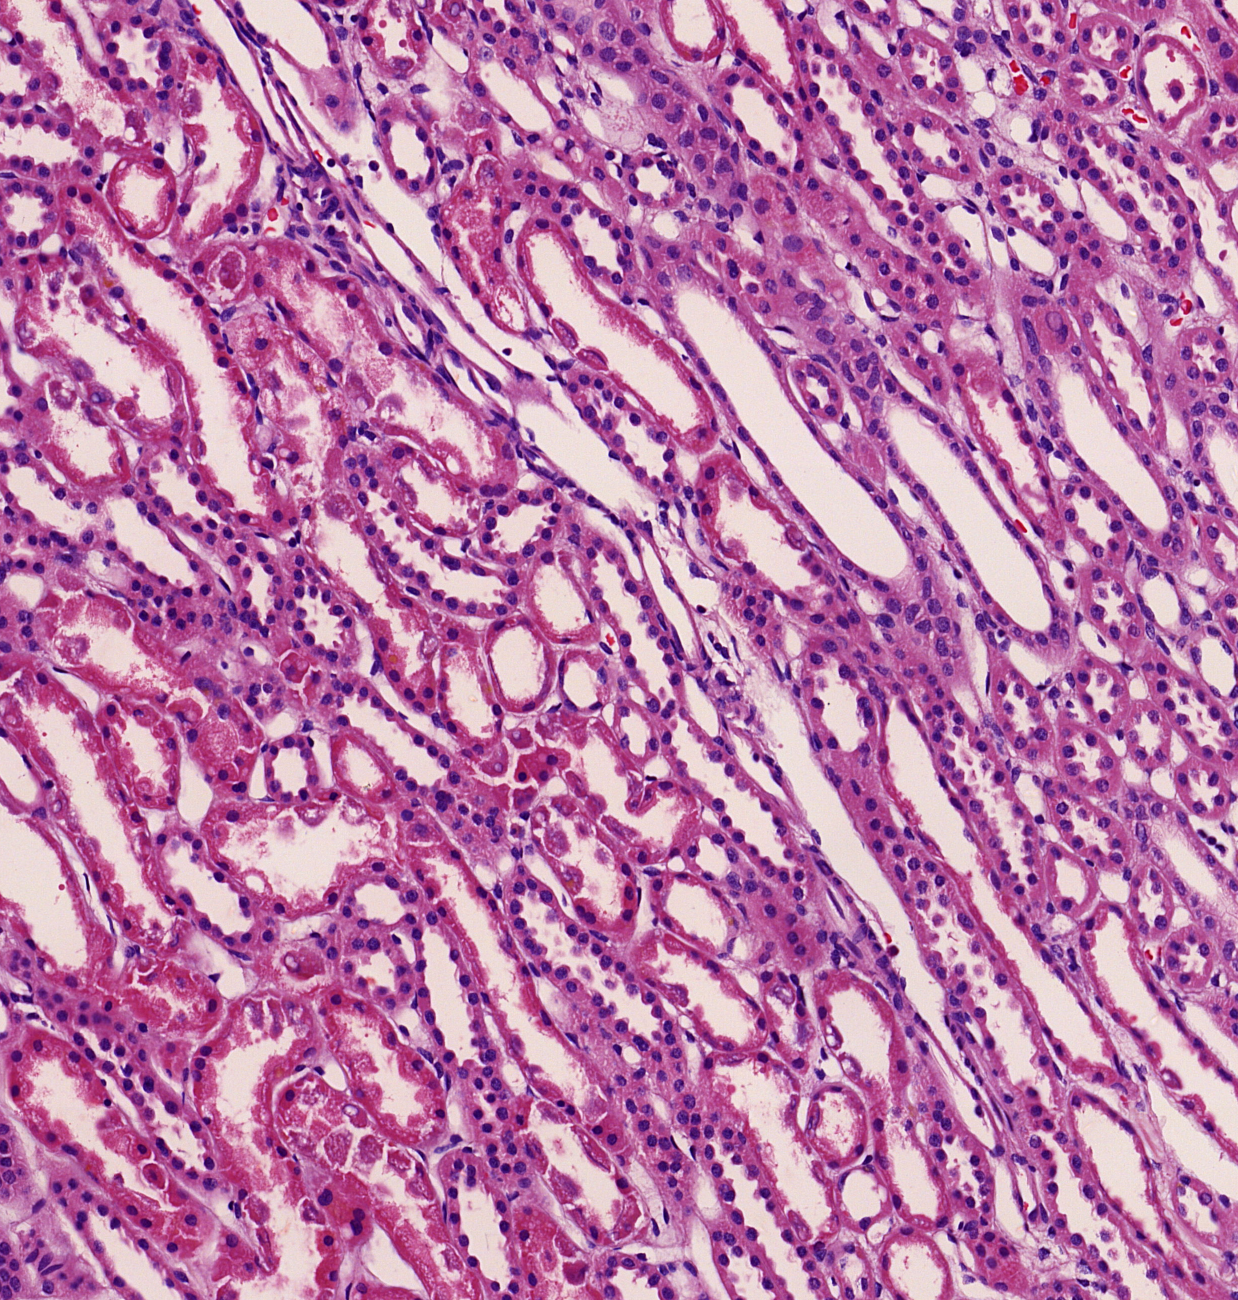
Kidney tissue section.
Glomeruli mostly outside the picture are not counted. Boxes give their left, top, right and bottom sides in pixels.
This field holds no glomerulus.